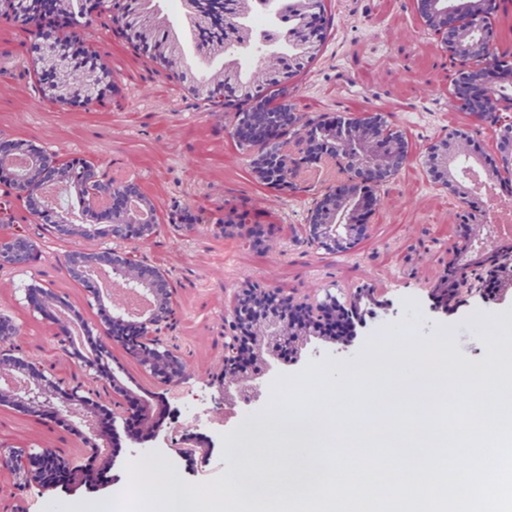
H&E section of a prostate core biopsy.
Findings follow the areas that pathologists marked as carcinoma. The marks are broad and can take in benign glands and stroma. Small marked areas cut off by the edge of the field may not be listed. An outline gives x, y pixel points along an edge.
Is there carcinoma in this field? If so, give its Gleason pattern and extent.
Yes: adenocarcinoma of the prostate, Gleason pattern 3.
Pattern 3 in about 40% of the tissue.
Pattern 3:
(0, 133) (0, 221) (12, 240) (0, 250) (0, 408) (62, 428) (86, 446) (81, 460) (67, 464) (39, 444) (14, 442) (0, 453) (0, 461) (23, 491) (31, 489) (36, 479) (50, 489) (88, 493) (106, 489) (119, 479) (109, 475) (122, 455) (121, 433) (61, 380) (16, 355) (14, 340) (23, 330) (16, 307) (25, 295) (32, 317) (51, 322) (124, 397) (128, 439) (140, 445) (162, 440) (171, 420) (169, 405) (152, 388) (134, 381) (97, 334) (120, 347) (157, 383) (185, 388) (193, 381) (186, 359) (178, 352) (147, 352) (140, 341) (173, 320) (176, 308) (169, 283) (154, 267) (111, 253) (117, 245) (111, 239) (128, 239) (121, 237) (140, 195) (146, 198) (135, 186) (116, 188) (104, 182) (93, 158) (56, 162) (47, 141) (23, 133)
(410, 0) (419, 25) (437, 37) (441, 61) (460, 69) (444, 81) (445, 95) (490, 128) (496, 151) (460, 124) (439, 125) (415, 147) (410, 125) (391, 113) (325, 112) (303, 123) (285, 82) (245, 111) (233, 130) (241, 151) (258, 153) (243, 169) (248, 186) (259, 192) (281, 189) (309, 196) (319, 182) (318, 159) (330, 158) (339, 180) (306, 208) (301, 226) (335, 265) (358, 254) (377, 221) (378, 187) (418, 160) (455, 210) (442, 269) (472, 277) (511, 256) (511, 0)